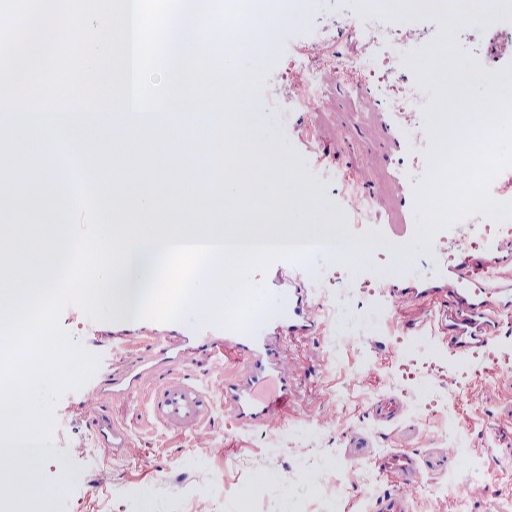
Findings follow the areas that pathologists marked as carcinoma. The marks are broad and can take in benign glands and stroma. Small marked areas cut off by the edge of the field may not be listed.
H&E section of a prostate core biopsy.
Benign prostatic tissue; no carcinoma.